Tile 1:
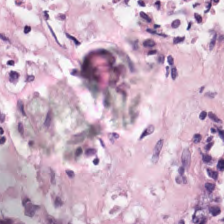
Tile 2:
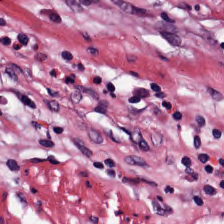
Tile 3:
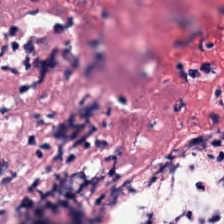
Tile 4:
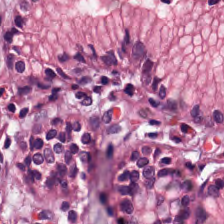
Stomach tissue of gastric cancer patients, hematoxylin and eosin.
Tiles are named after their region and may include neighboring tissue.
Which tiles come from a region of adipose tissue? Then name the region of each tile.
None of them.
Tile 1: stroma.
Tile 2: stroma.
Tile 3: debris.
Tile 4: normal gastric mucosa.